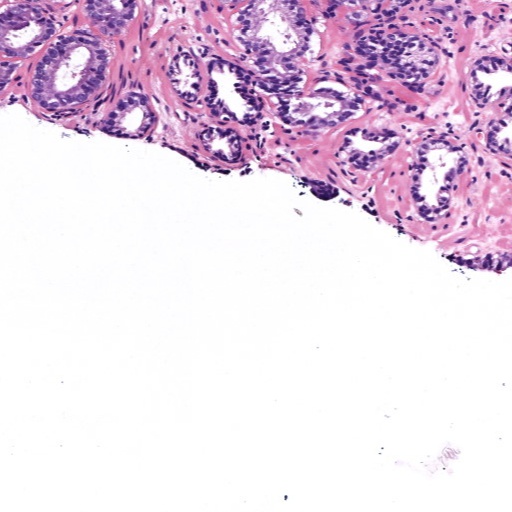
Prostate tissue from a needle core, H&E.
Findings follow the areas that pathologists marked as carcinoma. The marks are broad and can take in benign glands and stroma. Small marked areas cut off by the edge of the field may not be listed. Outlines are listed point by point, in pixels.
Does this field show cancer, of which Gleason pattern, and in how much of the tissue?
Yes: prostatic adenocarcinoma, Gleason pattern 3.
Pattern 3 in about 25% of the tissue.
Pattern 3:
0,0 0,104 37,104 52,122 88,121 117,138 160,126 159,93 123,86 118,68 146,0
253,0 244,31 245,48 255,53 269,70 295,74 302,71 318,44 316,19 305,7 305,0